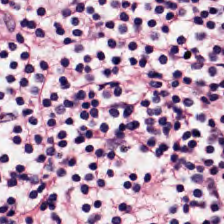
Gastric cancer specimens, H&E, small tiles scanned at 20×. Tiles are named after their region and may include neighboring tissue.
Lymphocyte aggregate.
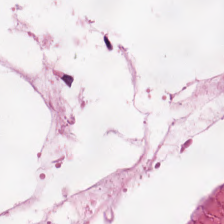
Adipose tissue.
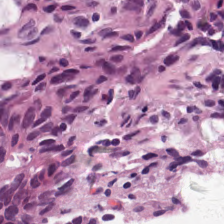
Tumor epithelium.
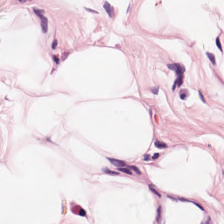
Adipose tissue.